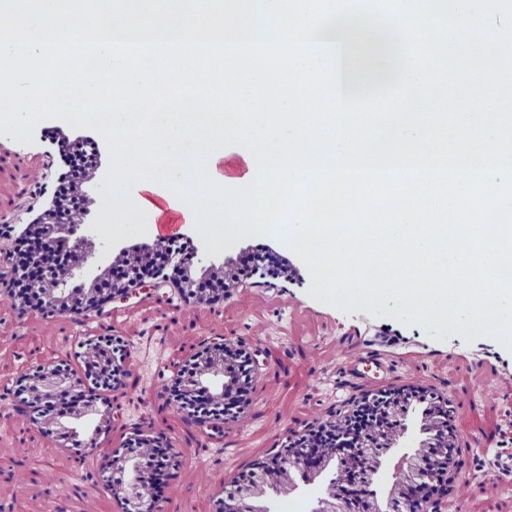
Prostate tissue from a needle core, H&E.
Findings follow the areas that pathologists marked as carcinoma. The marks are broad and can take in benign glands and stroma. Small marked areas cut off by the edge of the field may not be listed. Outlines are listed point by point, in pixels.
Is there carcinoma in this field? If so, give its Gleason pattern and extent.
No carcinoma. Benign prostate.